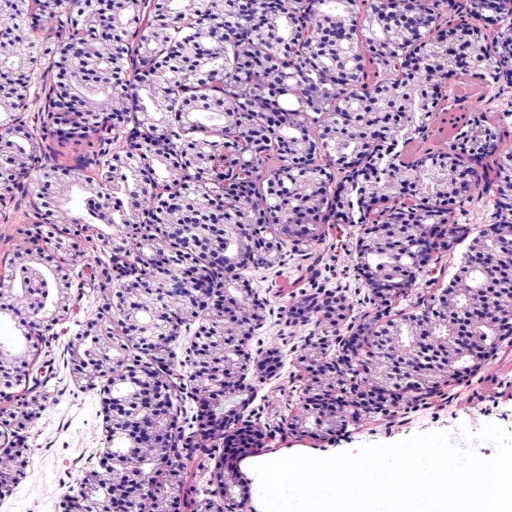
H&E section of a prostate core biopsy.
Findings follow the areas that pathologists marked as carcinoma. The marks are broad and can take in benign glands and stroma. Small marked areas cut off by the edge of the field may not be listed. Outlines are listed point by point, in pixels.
Diagnosis: adenocarcinoma
Gleason pattern 4: nearly all of the tissue
Cribriform pattern: absent.
Pattern 4:
0,0 21,337 0,487 79,393 100,444 63,511 244,511 248,460 416,432 511,343 511,0